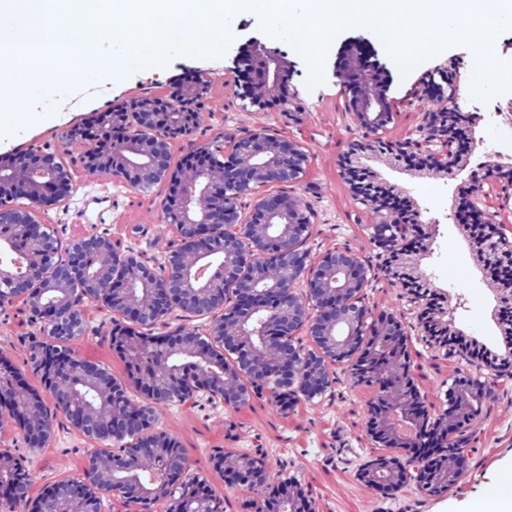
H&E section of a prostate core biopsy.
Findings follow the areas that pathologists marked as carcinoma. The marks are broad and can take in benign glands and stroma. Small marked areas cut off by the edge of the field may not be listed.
Diagnosis: adenocarcinoma
Gleason pattern 3: about 80% of the tissue